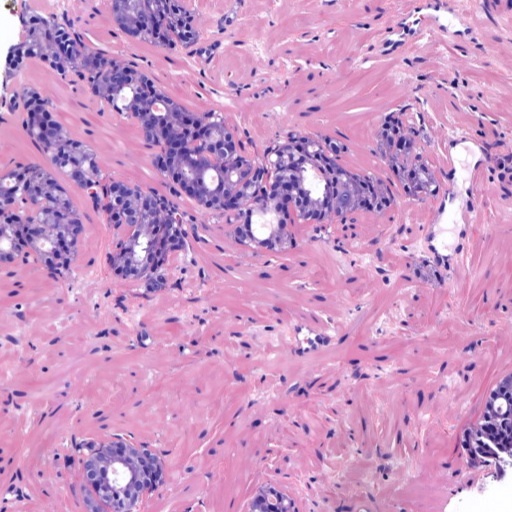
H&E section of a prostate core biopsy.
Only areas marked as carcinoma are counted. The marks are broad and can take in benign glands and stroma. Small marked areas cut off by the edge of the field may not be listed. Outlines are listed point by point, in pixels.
Diagnosis: prostatic adenocarcinoma
Gleason pattern 4: about 25% of the tissue
No cribriform glands.
Pattern 4:
22,7 23,35 12,60 22,84 20,129 39,161 0,178 4,260 31,253 51,273 67,274 91,210 103,233 129,231 104,251 108,274 140,279 145,293 159,295 175,281 175,259 191,254 190,232 202,215 208,228 229,231 241,250 285,256 301,246 302,233 364,212 381,218 405,203 432,206 441,197 441,178 426,154 437,135 416,100 404,100 386,117 373,171 350,171 341,163 353,155 349,146 301,128 286,132 259,160 242,160 224,116 210,108 185,112 147,74 145,59 158,48 196,59 198,7 115,0 110,35 101,44 42,3